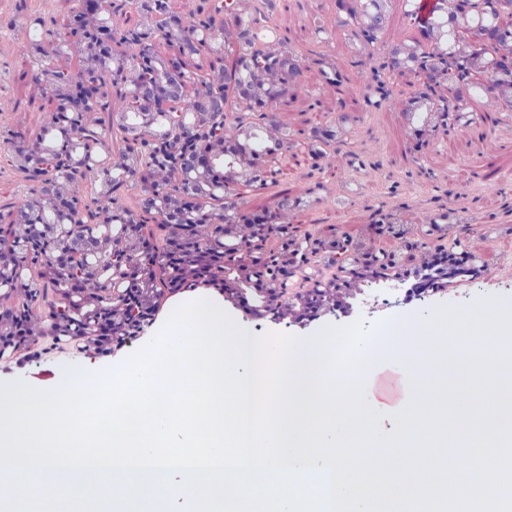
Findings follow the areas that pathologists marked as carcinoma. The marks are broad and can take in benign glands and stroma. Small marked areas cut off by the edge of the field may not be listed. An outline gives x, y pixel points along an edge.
Prostate needle biopsy, H&E, 10×.
Prostatic adenocarcinoma, Gleason pattern 4 in nearly all of the tissue.
Pattern 4:
0,0 0,365 58,337 102,352 188,287 301,322 367,273 415,276 407,305 511,277 511,220 475,253 485,202 426,163 511,126 511,0